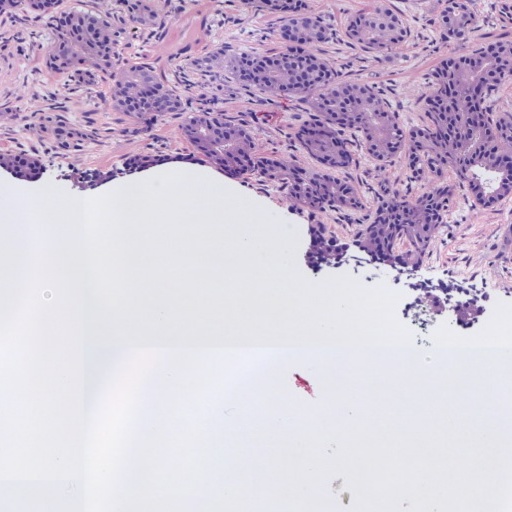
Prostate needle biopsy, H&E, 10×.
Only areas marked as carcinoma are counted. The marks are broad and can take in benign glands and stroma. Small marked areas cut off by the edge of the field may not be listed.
Prostatic adenocarcinoma, Gleason pattern 4 in about 65% and pattern 3 in about 15% of the tissue.